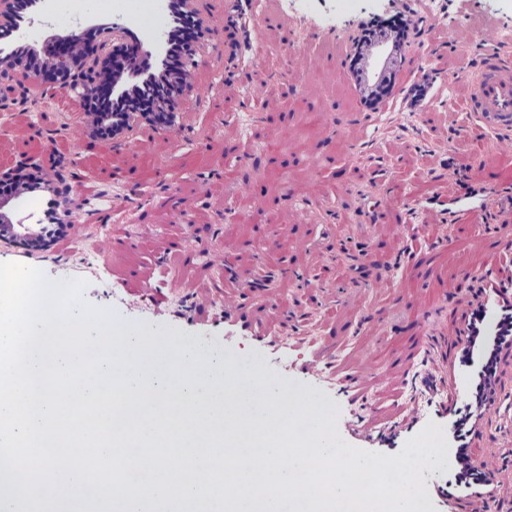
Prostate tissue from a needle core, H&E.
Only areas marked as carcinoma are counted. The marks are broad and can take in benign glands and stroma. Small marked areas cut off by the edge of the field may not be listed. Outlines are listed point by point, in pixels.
Benign prostatic tissue; no carcinoma.